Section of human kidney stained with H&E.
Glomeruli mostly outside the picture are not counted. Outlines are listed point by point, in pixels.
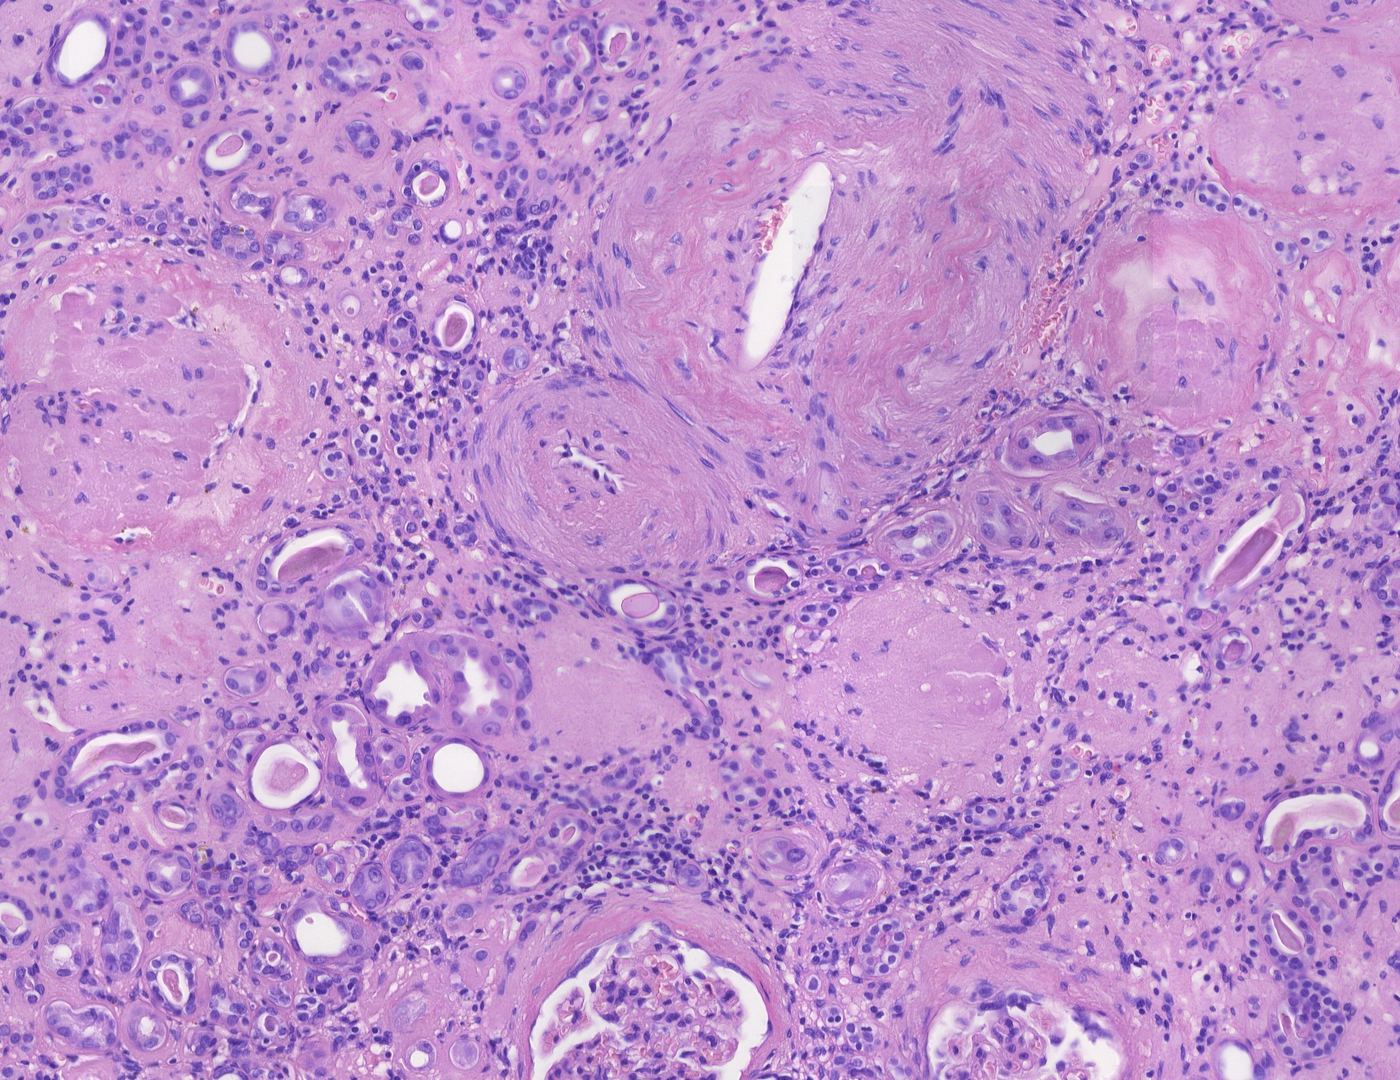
Sclerotic glomerulus: 102,240 36,257 0,309 0,496 64,541 135,550 259,503 319,381 229,274 171,244 (cut by the edge)
Non-sclerosed glomerulus: 518,990 513,1079 744,1079 766,1053 777,986 737,925 674,900 626,900 564,938 (cut by the edge)
Sclerotic glomerulus: 846,598 814,671 824,754 899,789 981,775 1022,704 985,628 929,594
Non-sclerosed glomerulus: 914,1053 926,1079 1132,1079 1140,1035 1073,980 1000,967 937,990 (cut by the edge)
Sclerotic glomerulus: 1235,222 1165,219 1107,244 1075,292 1071,343 1104,399 1165,425 1216,417 1264,380 1280,325 1280,262
Sclerotic glomerulus: 1263,52 1219,93 1202,148 1239,196 1353,217 1399,198 1399,70 1323,33 (cut by the edge)
6 glomeruli: 2 non-sclerosed and 4 sclerotic.